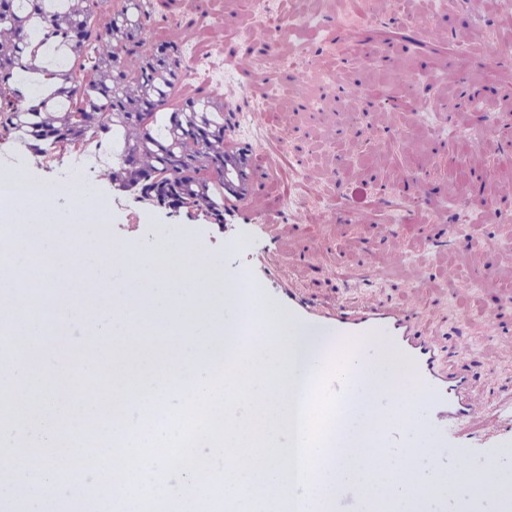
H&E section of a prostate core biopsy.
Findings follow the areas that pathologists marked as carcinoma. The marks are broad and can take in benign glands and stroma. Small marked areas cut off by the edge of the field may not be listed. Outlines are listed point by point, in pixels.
Adenocarcinoma of the prostate, Gleason pattern 4 in about 30% of the tissue.
No cribriform glands.
Pattern 4:
(0, 0) (3, 147) (55, 167) (86, 164) (99, 183) (168, 219) (220, 228) (256, 199) (244, 127) (147, 11) (123, 0)